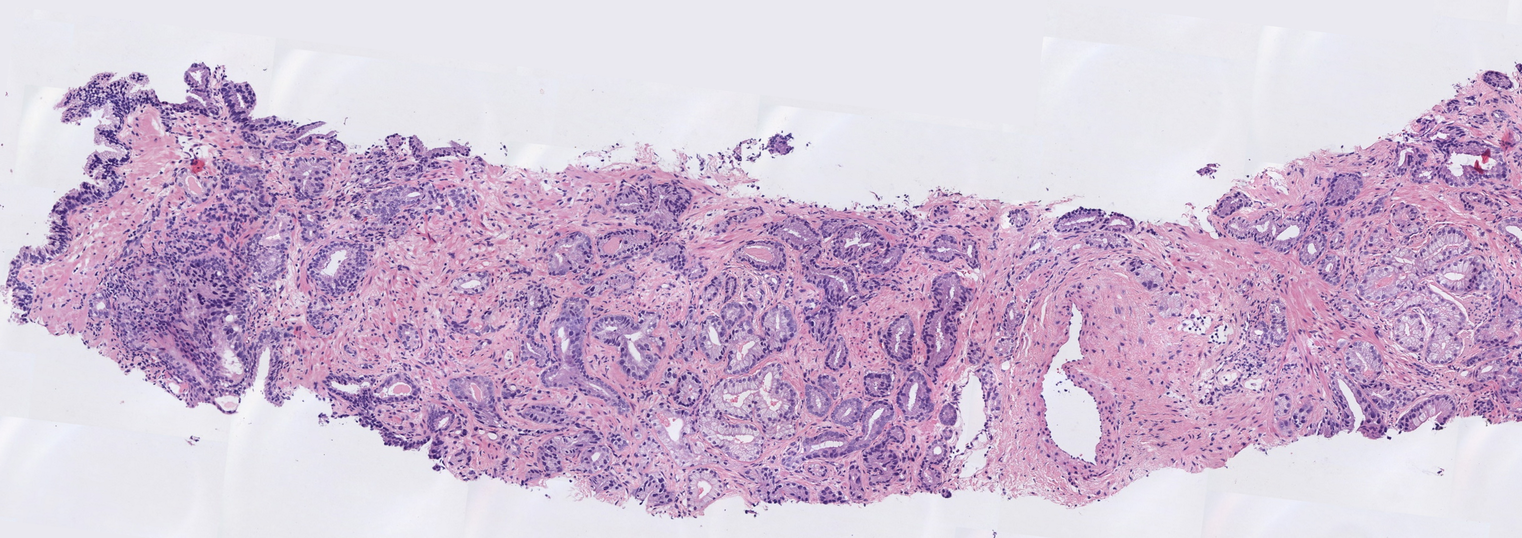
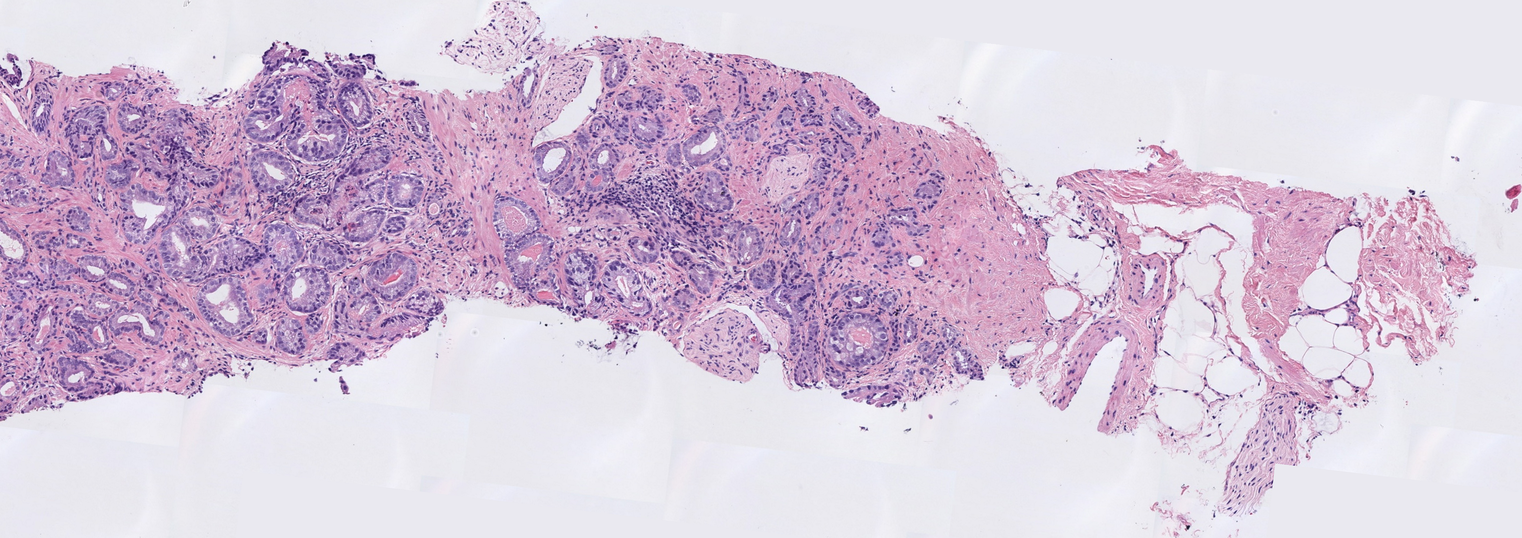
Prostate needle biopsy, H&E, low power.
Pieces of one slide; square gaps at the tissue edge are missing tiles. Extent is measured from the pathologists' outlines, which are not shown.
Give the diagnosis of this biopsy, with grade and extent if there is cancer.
Prostatic adenocarcinoma. The tumor in these pieces is Gleason pattern 3 and involves about 50% of the tissue.
The biopsy was reported as Gleason score 3+5=8, grade group 4.